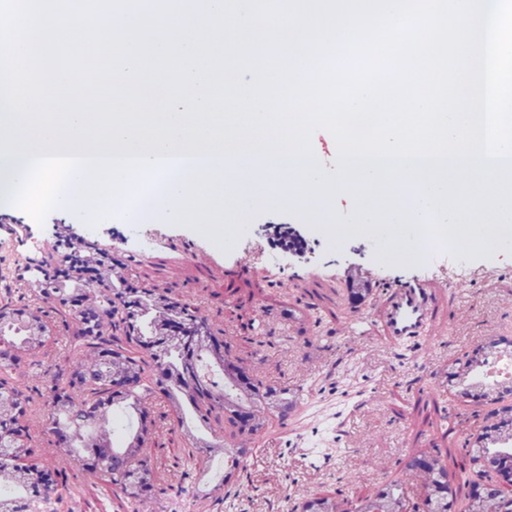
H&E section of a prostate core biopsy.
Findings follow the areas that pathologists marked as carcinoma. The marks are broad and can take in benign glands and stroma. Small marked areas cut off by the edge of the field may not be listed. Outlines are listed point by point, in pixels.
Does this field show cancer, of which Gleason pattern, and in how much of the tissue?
Yes: prostatic adenocarcinoma, Gleason pattern 4.
Pattern 4 in about 90% of the tissue.
Pattern 4:
(0, 246) (0, 511) (511, 511) (511, 277) (394, 307)